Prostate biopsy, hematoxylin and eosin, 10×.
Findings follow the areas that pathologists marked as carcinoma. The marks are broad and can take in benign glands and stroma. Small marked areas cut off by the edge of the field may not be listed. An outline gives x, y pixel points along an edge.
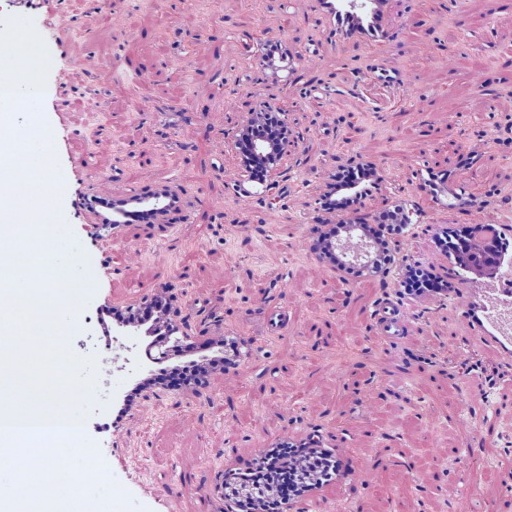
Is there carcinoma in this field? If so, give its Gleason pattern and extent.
Benign prostatic tissue; no carcinoma.